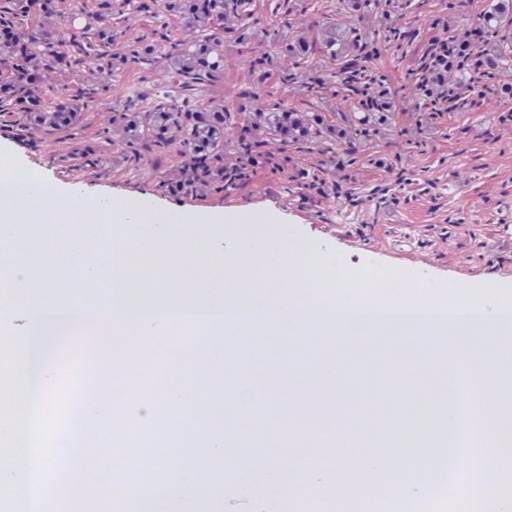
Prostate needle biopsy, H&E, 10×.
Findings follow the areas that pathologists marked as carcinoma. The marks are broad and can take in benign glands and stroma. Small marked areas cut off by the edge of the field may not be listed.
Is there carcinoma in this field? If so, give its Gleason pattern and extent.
Yes: adenocarcinoma of the prostate, Gleason pattern 5.
Pattern 5 in nearly all of the tissue.